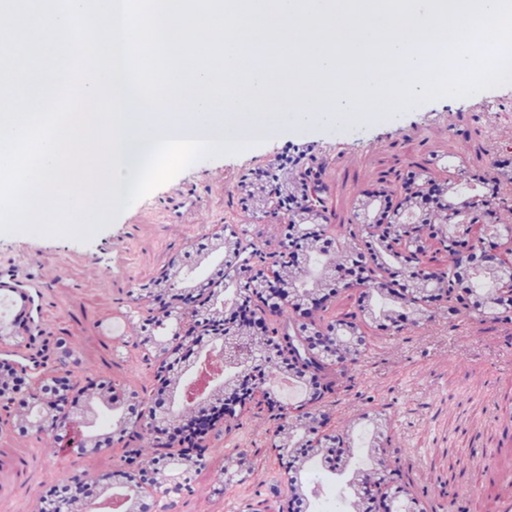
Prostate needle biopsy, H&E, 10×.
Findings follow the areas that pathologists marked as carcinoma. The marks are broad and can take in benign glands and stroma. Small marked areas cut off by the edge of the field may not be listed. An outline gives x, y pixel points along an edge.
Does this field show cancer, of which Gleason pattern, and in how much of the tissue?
Yes: adenocarcinoma, Gleason pattern 4.
Pattern 4 in about 65% of the tissue.
No cribriform glands.
Pattern 4:
0,278 0,439 38,438 73,462 121,448 108,464 40,487 25,511 186,510 206,473 201,456 188,447 154,447 146,434 150,396 110,376 137,362 128,316 93,316 90,338 100,359 94,369 70,337 43,324 37,298
472,122 464,140 477,174 461,155 426,158 399,174 396,193 382,182 357,189 345,220 315,149 246,162 224,184 219,218 171,256 145,316 166,355 150,424 196,442 259,403 282,421 264,436 271,485 231,511 312,511 327,478 338,479 335,498 347,511 430,511 390,472 381,409 360,406 340,433 330,408 300,414 330,400 332,381 365,366 382,340 451,313 511,327 511,155
250,446 235,444 211,469 204,486 210,502 201,511 228,511 232,497 252,485 259,477 259,462